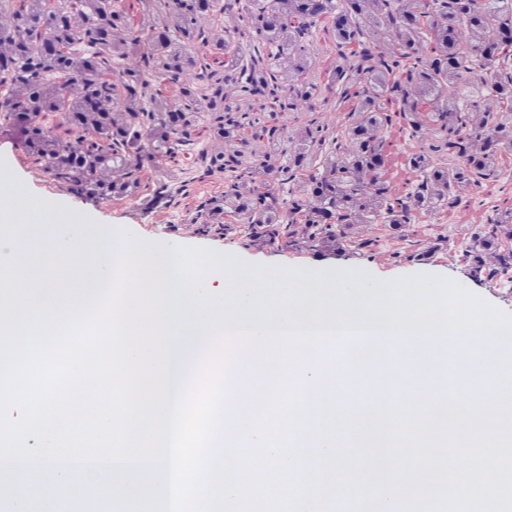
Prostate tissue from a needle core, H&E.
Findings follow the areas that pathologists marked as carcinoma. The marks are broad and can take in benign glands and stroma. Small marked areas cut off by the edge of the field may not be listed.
Prostatic adenocarcinoma, Gleason pattern 5 in nearly all of the tissue.